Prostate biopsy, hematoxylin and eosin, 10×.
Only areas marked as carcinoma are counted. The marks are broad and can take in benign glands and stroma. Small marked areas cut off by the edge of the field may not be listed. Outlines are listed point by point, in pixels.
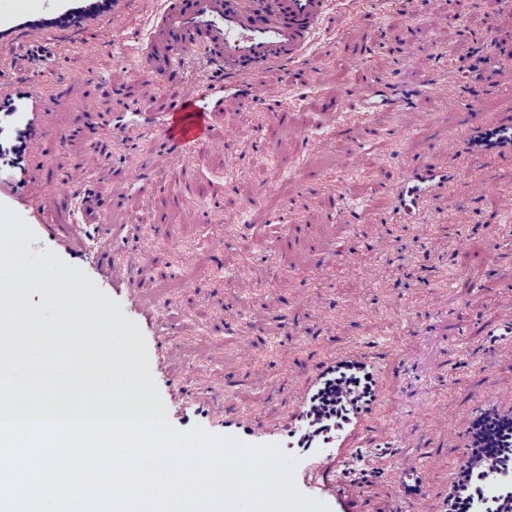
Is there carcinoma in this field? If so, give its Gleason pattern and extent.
No carcinoma. Benign prostate.